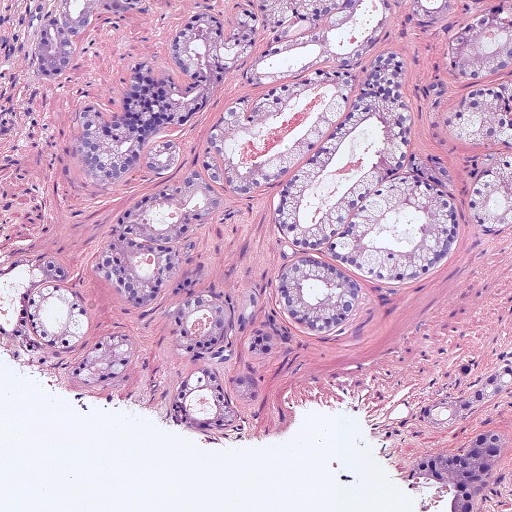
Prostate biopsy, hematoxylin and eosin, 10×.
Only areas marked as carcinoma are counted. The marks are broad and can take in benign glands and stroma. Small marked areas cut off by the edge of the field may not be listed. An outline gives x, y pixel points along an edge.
Adenocarcinoma, Gleason pattern 3 in about 60% of the tissue.
Pattern 3:
(0, 45) (29, 70) (44, 91) (57, 91) (79, 65) (109, 1) (0, 0)
(511, 0) (253, 0) (234, 30) (191, 13) (178, 59) (203, 133) (150, 147) (103, 247) (26, 296) (37, 351) (84, 347) (69, 375) (94, 402) (141, 369) (185, 433) (255, 440) (226, 380) (244, 305) (324, 345) (511, 234)